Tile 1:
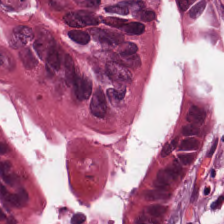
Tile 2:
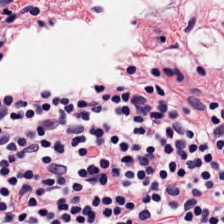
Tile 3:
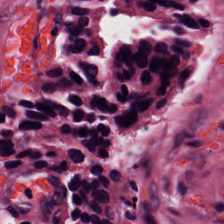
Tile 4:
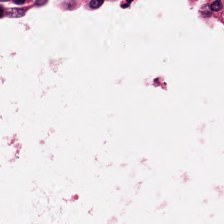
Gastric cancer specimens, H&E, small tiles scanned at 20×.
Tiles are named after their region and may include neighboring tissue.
Tile 1: tumor epithelium.
Tile 2: lymphocyte aggregate.
Tile 3: tumor epithelium.
Tile 4: mucus.